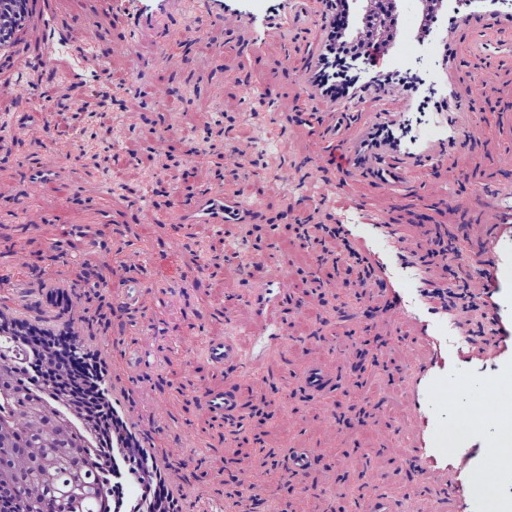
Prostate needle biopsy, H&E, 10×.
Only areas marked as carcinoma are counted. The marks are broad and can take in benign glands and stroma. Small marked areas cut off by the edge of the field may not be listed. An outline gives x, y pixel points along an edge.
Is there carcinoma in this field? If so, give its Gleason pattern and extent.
Benign prostatic tissue; no carcinoma.